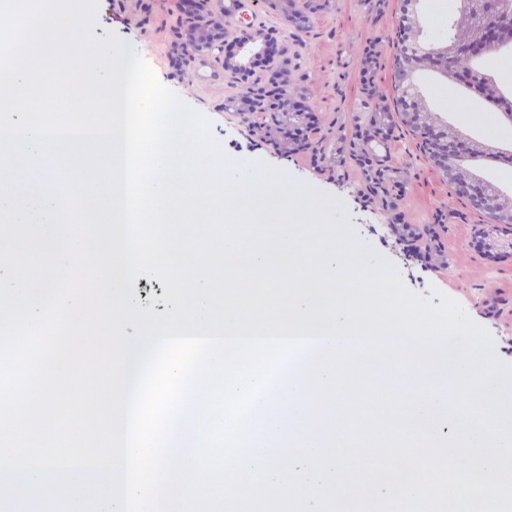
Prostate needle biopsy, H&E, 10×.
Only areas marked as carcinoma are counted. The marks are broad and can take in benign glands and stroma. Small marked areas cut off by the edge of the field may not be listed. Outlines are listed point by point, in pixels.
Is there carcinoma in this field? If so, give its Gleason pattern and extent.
Yes: prostatic adenocarcinoma, Gleason pattern 4.
Pattern 4 in about 65% of the tissue.
There is a cribriform component.
Pattern 4:
170,1 170,10 179,24 168,50 169,75 176,86 180,86 186,71 192,66 197,50 203,47 219,49 223,46 224,25 231,11 239,4 249,4 253,9 264,6 282,11 287,32 281,59 264,70 250,92 224,93 215,98 215,112 229,118 266,152 282,155 313,153 311,171 317,180 355,187 355,203 374,216 391,241 403,249 422,272 431,275 443,272 447,266 444,236 458,235 468,221 462,210 452,206 433,210 423,223 414,220 406,212 413,175 410,166 395,159 408,140 423,162 465,209 511,226 511,189 504,189 478,171 479,163 511,169 511,146 488,142 461,128 432,108 419,84 420,73 437,75 496,110 511,127 511,92 506,92 491,72 481,69 483,57 511,49 511,0 456,0 455,17 448,26 448,41 437,45 424,44 426,28 421,20 422,0 399,0 396,32 388,61 388,92 399,123 387,105 382,85 392,0 360,0 367,46 345,121 344,109 352,89 353,61 347,46 341,47 334,55 332,83 335,103 328,133 322,132 321,112 314,103 291,97 292,71 317,40 310,16 327,17 340,6 342,0